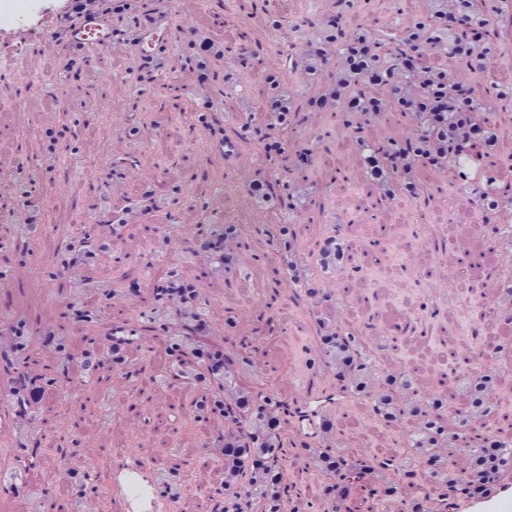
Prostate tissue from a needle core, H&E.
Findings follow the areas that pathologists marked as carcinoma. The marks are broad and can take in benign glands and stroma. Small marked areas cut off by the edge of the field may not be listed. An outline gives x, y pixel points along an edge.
Diagnosis: adenocarcinoma
Gleason pattern 5: nearly all of the tissue
Pattern 5:
62,4 41,40 73,107 11,191 0,163 0,511 128,511 121,465 185,500 118,427 112,370 185,413 216,473 200,511 444,509 511,478 511,0